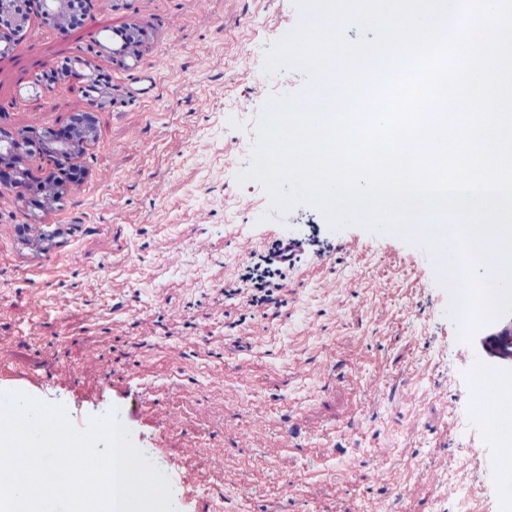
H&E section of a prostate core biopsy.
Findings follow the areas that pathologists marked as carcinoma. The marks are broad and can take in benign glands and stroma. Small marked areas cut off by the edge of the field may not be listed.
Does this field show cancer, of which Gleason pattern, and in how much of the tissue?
Yes: adenocarcinoma of the prostate, Gleason pattern 4.
Pattern 4 in about 25% of the tissue.